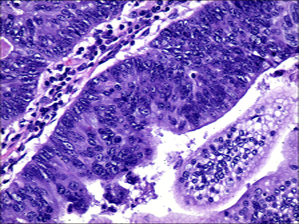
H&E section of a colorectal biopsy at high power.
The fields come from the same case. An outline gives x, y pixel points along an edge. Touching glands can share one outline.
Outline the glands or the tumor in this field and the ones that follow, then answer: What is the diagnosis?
Epithelium in the picture above:
0,128 22,117 51,61 132,0 0,0
298,0 209,0 145,53 90,79 0,190 0,223 84,213 86,186 150,164 161,129 180,134 222,116 262,72 298,52
298,88 264,93 183,159 172,185 177,203 185,210 219,207 266,162 298,114
298,160 284,160 276,170 255,181 238,201 217,215 217,223 298,223
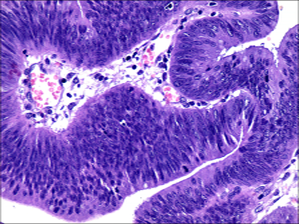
Epithelium in the picture above:
0,0 0,197 58,218 94,219 130,193 225,155 241,130 232,155 156,193 135,215 136,223 250,223 253,191 278,176 298,146 298,25 276,48 278,65 262,46 217,56 271,31 276,0 214,0 241,14 192,20 177,36 169,72 178,94 209,100 247,93 210,109 179,109 121,84 90,97 58,132 37,128 34,115 20,108 24,57 57,54 83,69 108,64 154,39 180,0
298,207 278,208 264,216 258,223 298,223
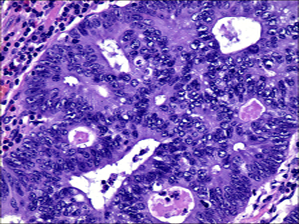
Epithelium in the picture above:
298,0 136,0 83,17 25,76 28,109 67,117 5,156 0,216 232,223 298,130
High-grade dysplasia (intraepithelial neoplasia).